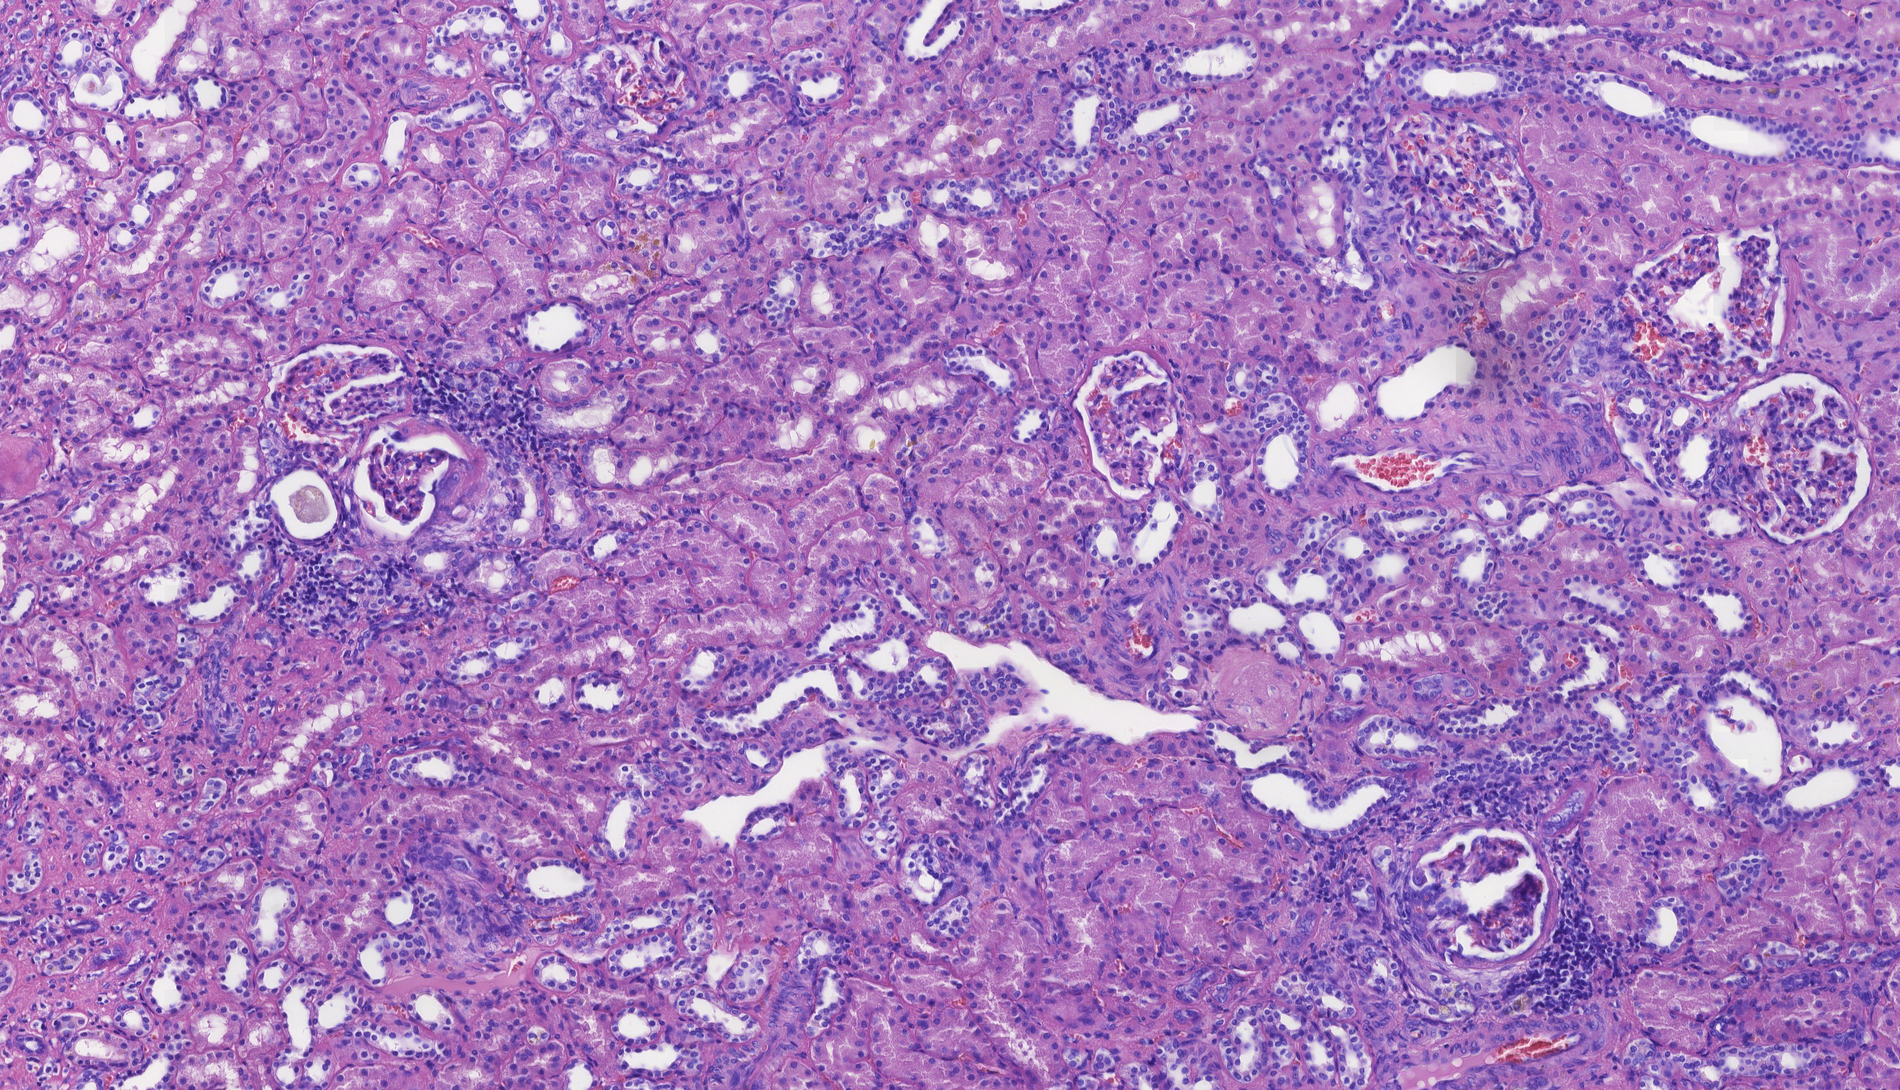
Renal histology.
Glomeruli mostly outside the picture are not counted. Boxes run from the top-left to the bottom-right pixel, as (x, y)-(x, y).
8 glomeruli, none sclerosed.
Normal:
- (254, 340)-(418, 447)
- (337, 418)-(486, 548)
- (540, 32)-(696, 154)
- (1067, 344)-(1181, 499)
- (1384, 116)-(1545, 267)
- (1389, 814)-(1564, 974)
- (1573, 221)-(1791, 384)
- (1601, 374)-(1874, 545)